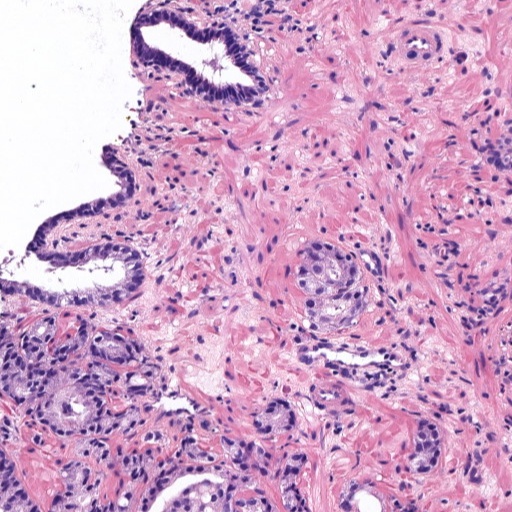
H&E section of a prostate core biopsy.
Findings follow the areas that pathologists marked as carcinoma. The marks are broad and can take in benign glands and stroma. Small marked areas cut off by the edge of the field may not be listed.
Diagnosis: adenocarcinoma of the prostate
Gleason pattern 4: about 15% of the tissue
Gleason pattern 3: under 5% of the tissue
No cribriform glands.